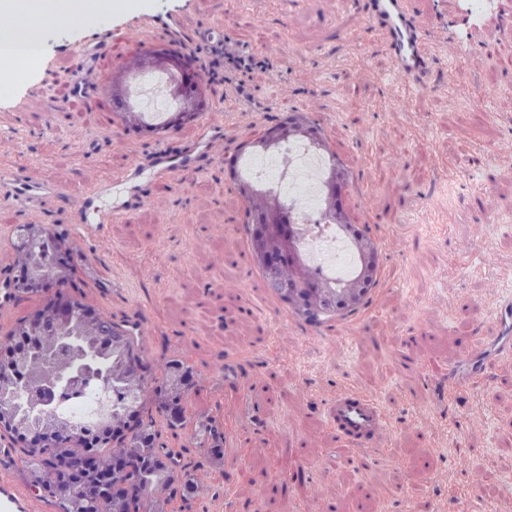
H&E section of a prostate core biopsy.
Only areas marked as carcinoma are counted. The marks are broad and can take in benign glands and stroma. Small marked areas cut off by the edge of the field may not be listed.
Diagnosis: adenocarcinoma of the prostate
Gleason pattern 4: about 15% of the tissue
Gleason pattern 3: about 10% of the tissue
No cribriform glands.